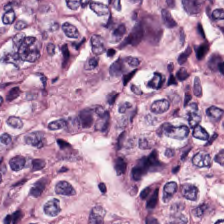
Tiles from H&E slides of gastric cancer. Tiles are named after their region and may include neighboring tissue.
Tissue type: tumor epithelium.
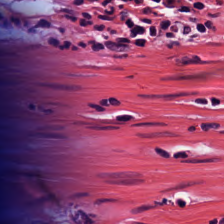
Tissue type: smooth muscle.
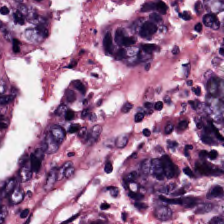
Tissue type: tumor epithelium.
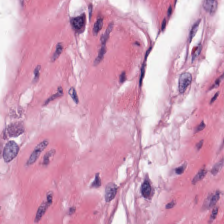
Tissue type: smooth muscle.